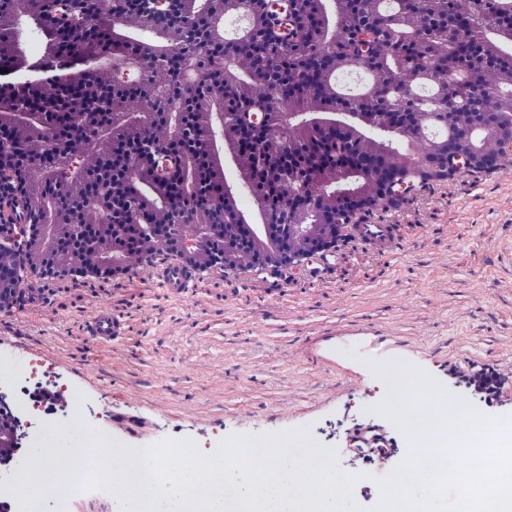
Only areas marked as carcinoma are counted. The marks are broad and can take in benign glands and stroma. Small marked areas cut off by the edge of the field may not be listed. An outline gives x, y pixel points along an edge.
Prostate biopsy, hematoxylin and eosin, 10×.
Prostatic adenocarcinoma, Gleason pattern 4 in about 60% of the tissue.
Cribriform glands are present.
Pattern 4:
0,0 0,312 47,283 285,276 401,193 511,162 511,0